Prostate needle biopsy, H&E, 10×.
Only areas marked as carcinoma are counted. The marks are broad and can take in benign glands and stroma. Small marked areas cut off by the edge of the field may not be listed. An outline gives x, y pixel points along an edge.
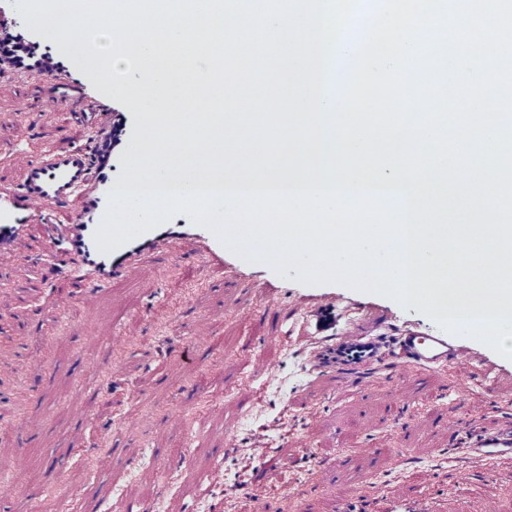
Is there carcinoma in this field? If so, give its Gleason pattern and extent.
No carcinoma. Benign prostate.